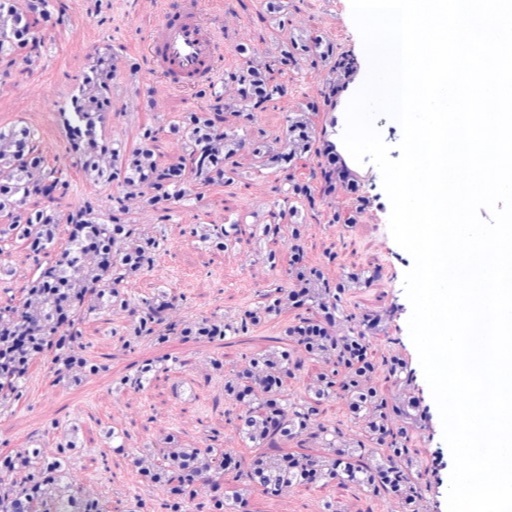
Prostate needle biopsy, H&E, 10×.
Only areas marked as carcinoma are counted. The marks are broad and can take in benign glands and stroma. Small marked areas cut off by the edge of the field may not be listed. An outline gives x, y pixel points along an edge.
Prostatic adenocarcinoma, Gleason pattern 5 in under 5% of the tissue.
Pattern 5:
0,2 0,58 9,59 21,50 37,46 39,34 28,32 29,24 21,8